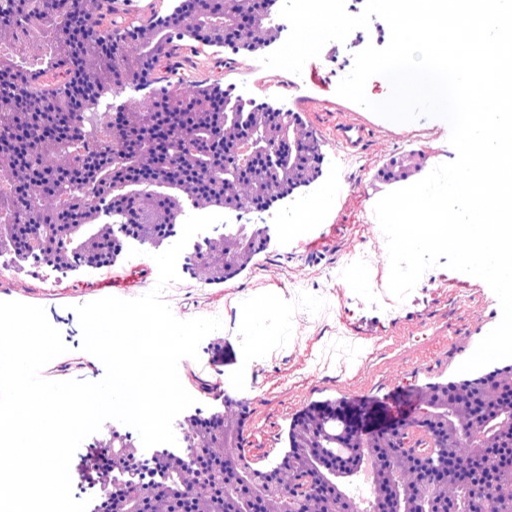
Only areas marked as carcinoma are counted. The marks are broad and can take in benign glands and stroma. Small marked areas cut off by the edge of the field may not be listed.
Prostate biopsy, hematoxylin and eosin, 10×.
Diagnosis: adenocarcinoma
Gleason pattern 4: about 55% of the tissue
Cribriform pattern: absent.